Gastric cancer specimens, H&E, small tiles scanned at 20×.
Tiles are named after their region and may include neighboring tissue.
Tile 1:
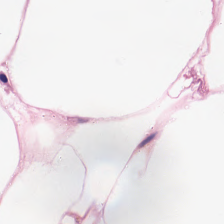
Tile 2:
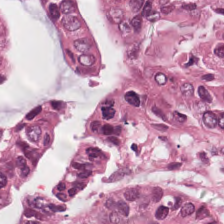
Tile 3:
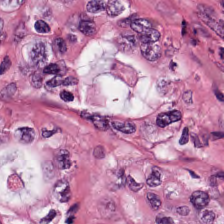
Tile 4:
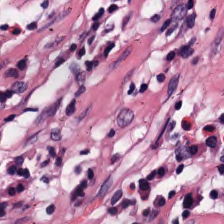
Tile 1: adipose tissue.
Tile 2: tumor epithelium.
Tile 3: tumor epithelium.
Tile 4: stroma.